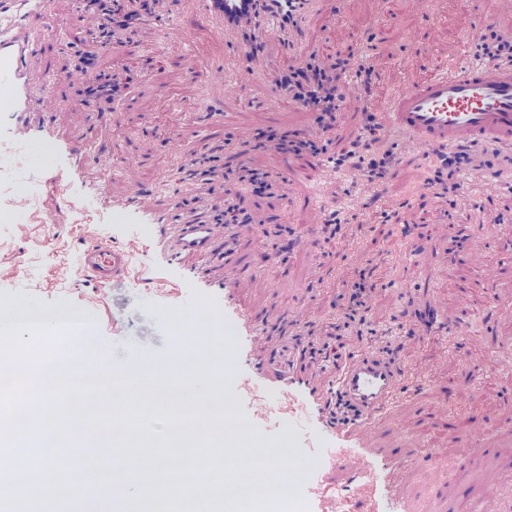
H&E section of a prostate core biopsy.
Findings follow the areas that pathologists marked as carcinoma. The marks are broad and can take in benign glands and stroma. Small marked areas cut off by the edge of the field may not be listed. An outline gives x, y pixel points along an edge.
Benign prostatic tissue; no carcinoma.